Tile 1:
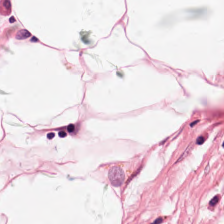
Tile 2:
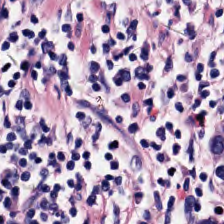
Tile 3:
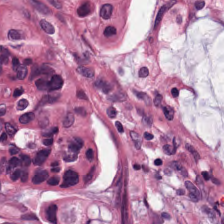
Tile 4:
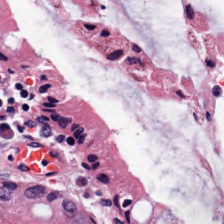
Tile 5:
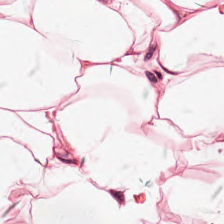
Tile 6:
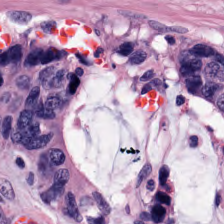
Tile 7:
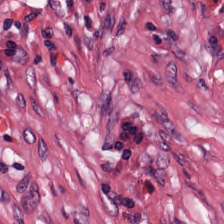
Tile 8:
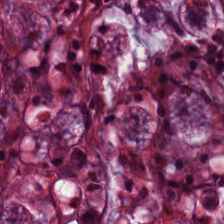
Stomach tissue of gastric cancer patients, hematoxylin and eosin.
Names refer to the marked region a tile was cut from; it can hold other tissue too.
Tile 1: adipose tissue.
Tile 2: lymphocyte aggregate.
Tile 3: tumor epithelium.
Tile 4: mucin.
Tile 5: adipose tissue.
Tile 6: tumor epithelium.
Tile 7: stroma.
Tile 8: tumor epithelium.